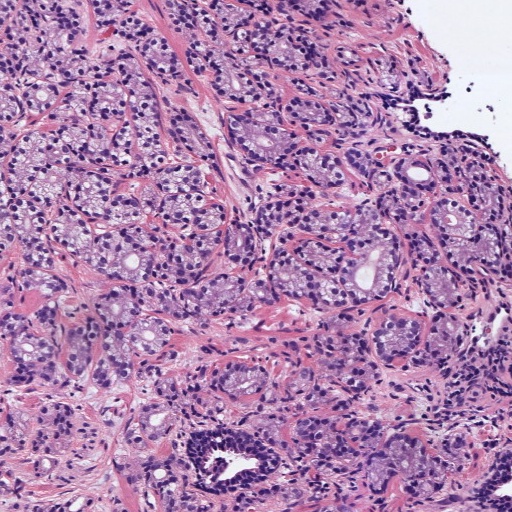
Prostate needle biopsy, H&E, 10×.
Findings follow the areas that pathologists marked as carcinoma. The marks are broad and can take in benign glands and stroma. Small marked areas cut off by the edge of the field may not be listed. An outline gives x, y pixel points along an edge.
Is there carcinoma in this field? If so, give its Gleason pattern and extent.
Yes: adenocarcinoma, Gleason pattern 4.
Pattern 4 in about 40% of the tissue.
Pattern 4:
10,0 0,29 0,387 125,387 189,338 280,316 366,312 406,283 408,242 351,191 236,179 203,110 106,31 88,0